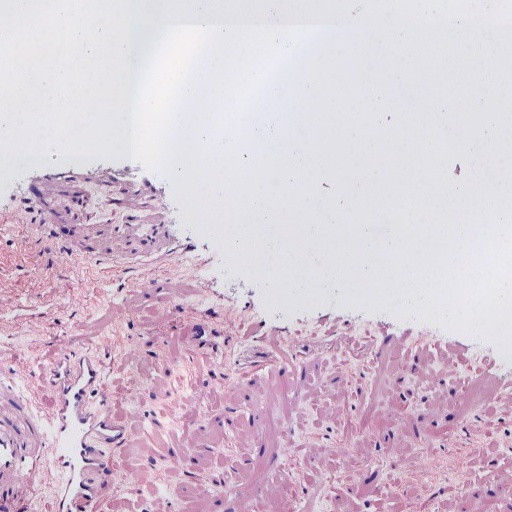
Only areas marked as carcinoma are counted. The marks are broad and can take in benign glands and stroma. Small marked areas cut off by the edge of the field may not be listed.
Prostate biopsy, hematoxylin and eosin, 10×.
Benign prostatic tissue; no carcinoma.